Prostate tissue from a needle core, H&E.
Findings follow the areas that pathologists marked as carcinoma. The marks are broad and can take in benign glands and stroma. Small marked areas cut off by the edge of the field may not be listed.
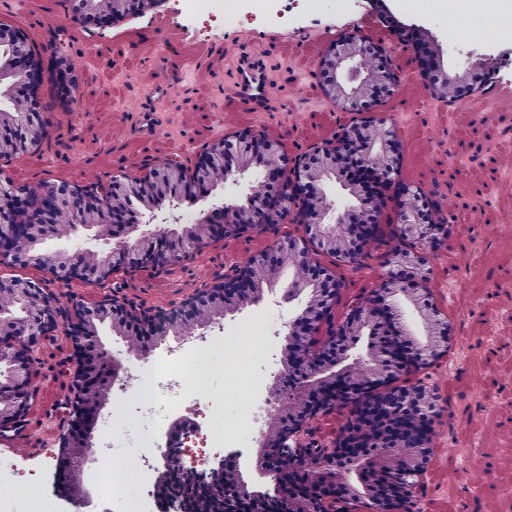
Benign prostatic tissue; no carcinoma.